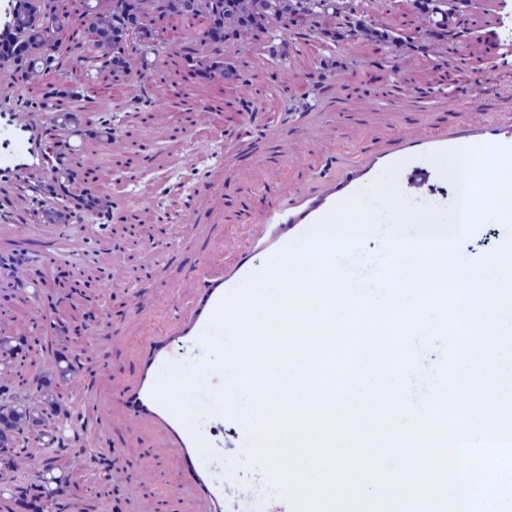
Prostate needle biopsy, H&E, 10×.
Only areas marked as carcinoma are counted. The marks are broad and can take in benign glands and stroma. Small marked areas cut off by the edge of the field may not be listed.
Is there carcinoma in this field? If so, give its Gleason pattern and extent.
Yes: adenocarcinoma of the prostate, Gleason pattern 5.
Pattern 5 in under 5% of the tissue.